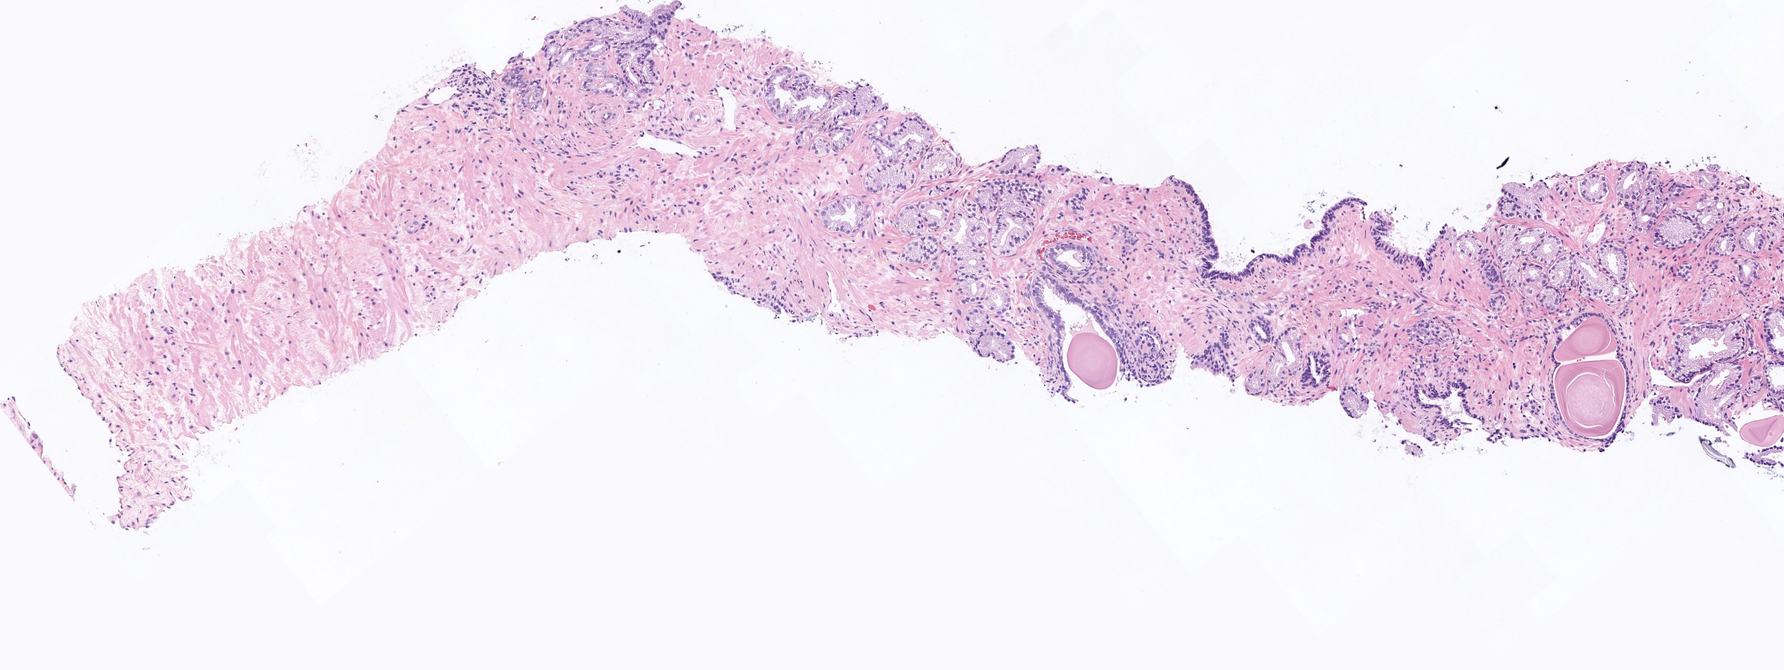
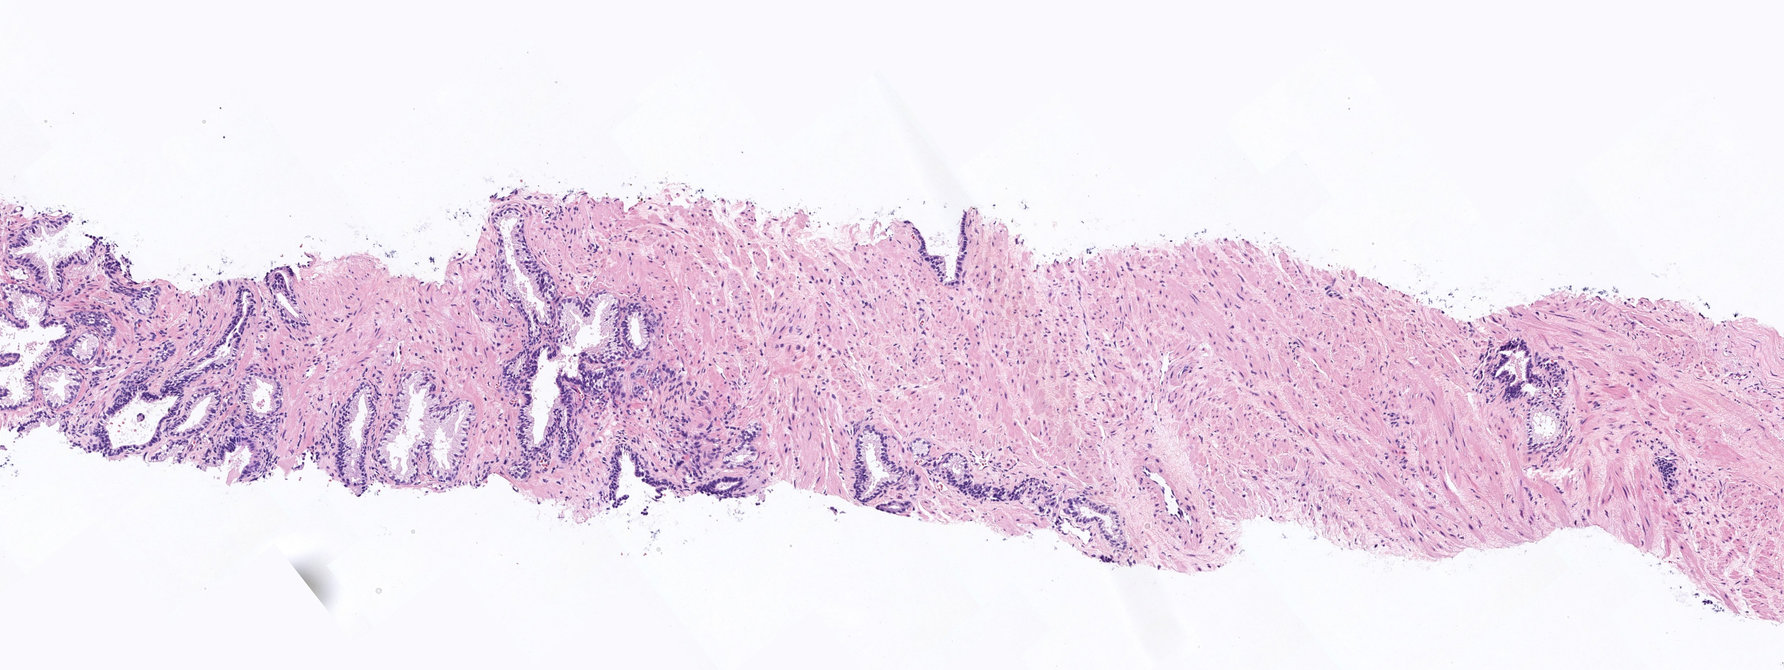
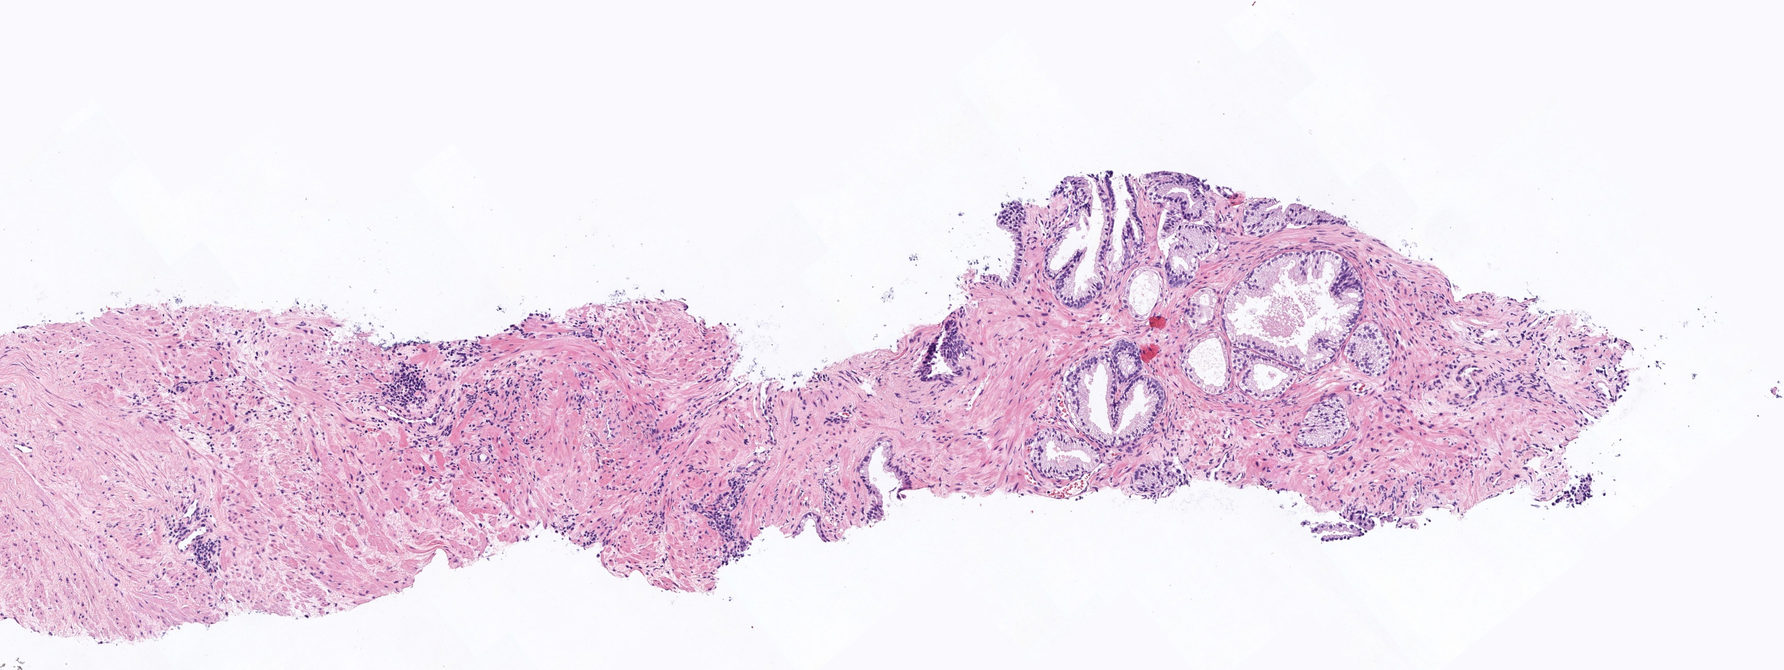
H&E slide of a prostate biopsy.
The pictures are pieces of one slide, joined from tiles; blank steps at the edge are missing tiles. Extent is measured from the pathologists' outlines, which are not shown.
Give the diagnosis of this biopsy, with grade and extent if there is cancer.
Adenocarcinoma of the prostate, Gleason score 3+3=6, grade group 1.
Carcinoma involves about 5% of the tissue.